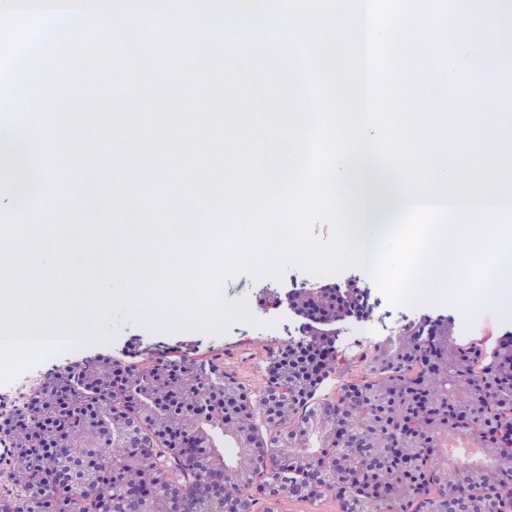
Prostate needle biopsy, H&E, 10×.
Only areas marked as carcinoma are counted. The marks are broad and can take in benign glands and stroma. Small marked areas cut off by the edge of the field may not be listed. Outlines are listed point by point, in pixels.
Adenocarcinoma of the prostate, Gleason pattern 4 in about 90% of the tissue.
Cribriform pattern: absent.
Pattern 4:
511,334 67,362 0,404 0,511 511,511